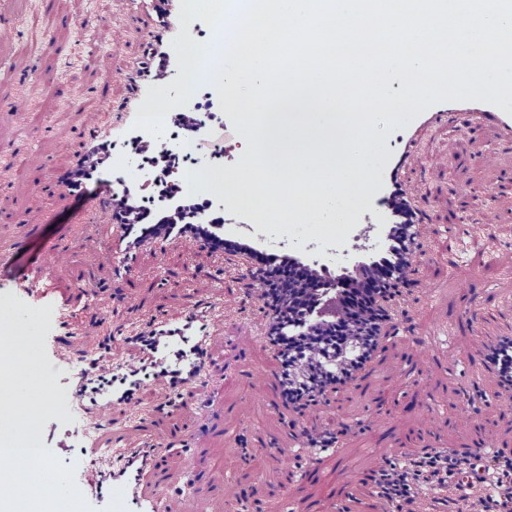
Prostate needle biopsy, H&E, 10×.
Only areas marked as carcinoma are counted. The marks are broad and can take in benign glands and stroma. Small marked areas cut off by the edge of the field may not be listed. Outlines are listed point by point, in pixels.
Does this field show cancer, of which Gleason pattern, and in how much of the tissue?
Benign prostatic tissue; no carcinoma.